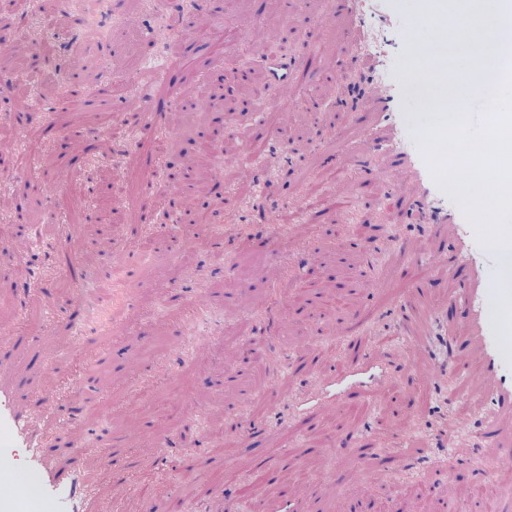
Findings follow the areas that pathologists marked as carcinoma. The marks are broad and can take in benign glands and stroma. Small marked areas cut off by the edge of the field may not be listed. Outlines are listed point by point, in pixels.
Prostate needle biopsy, H&E, 10×.
No carcinoma. Benign prostate.